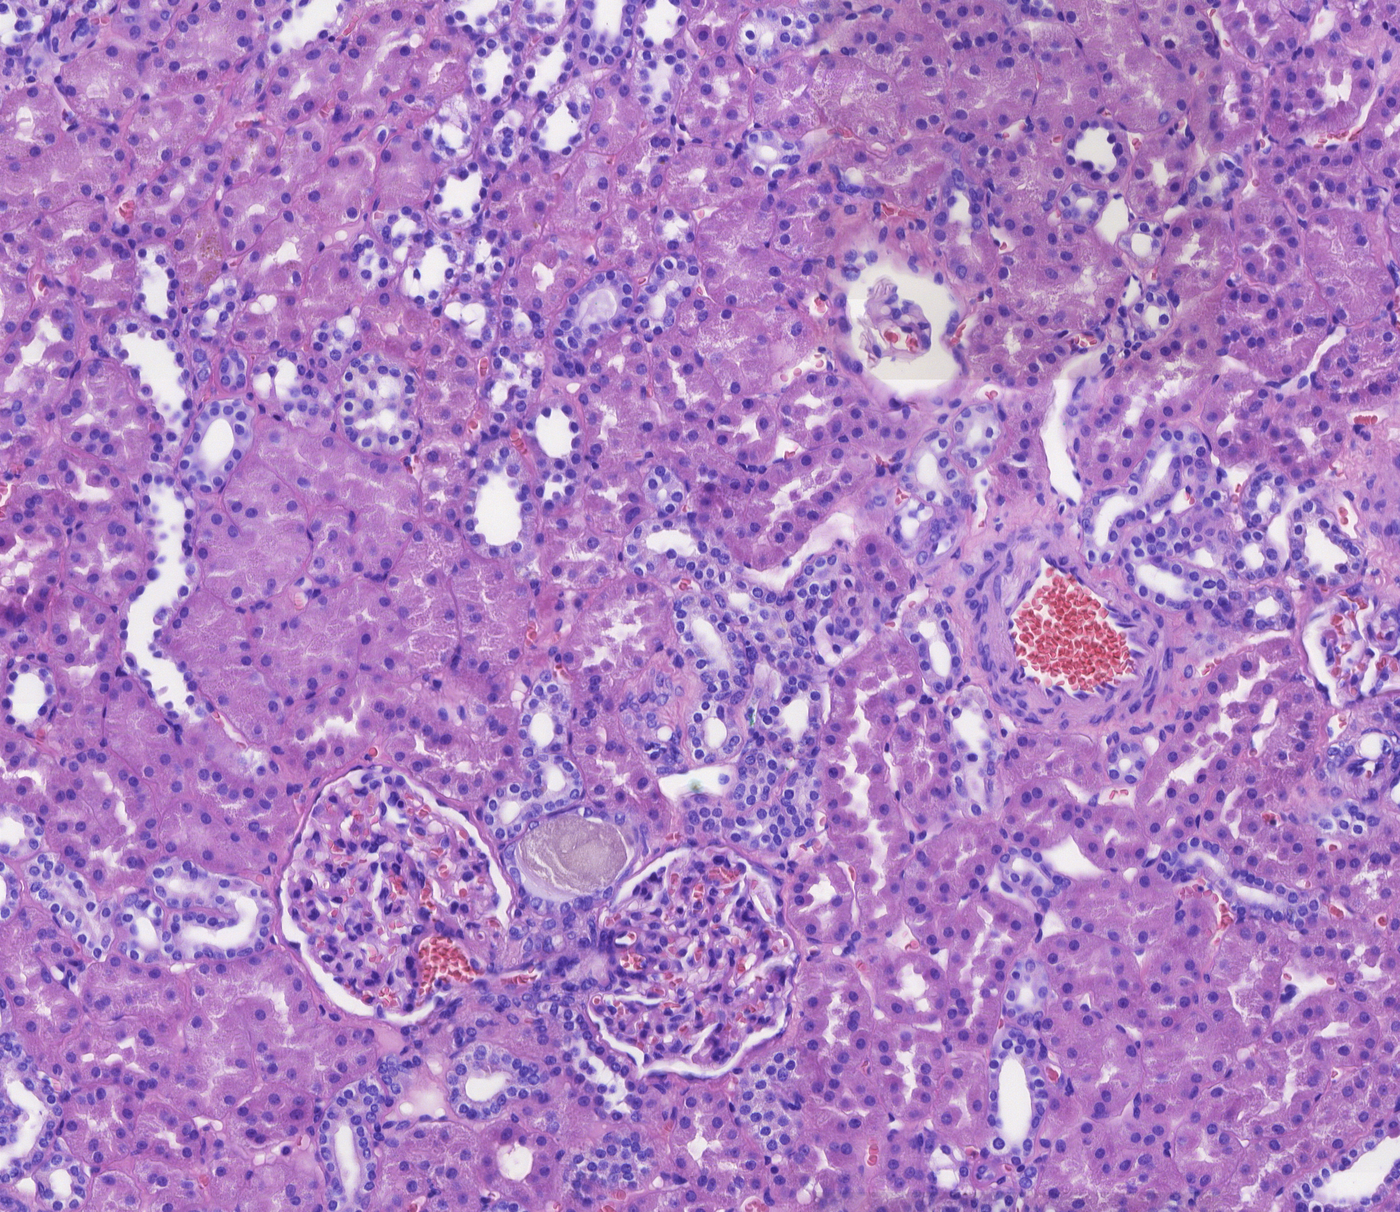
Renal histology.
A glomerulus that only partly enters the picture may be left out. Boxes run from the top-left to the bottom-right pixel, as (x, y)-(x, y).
2 glomeruli, none sclerosed.
Normal:
- (279, 767)-(521, 1037)
- (586, 853)-(803, 1088)